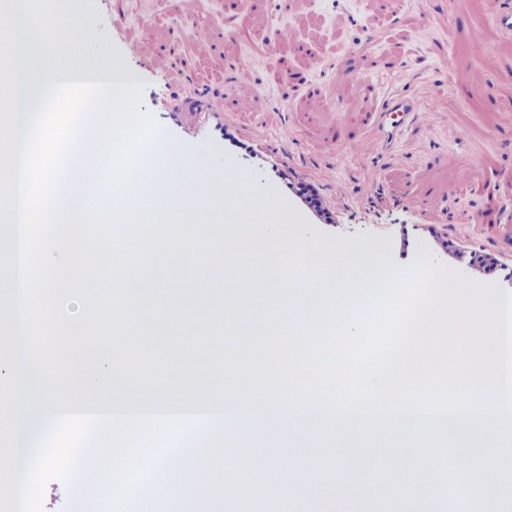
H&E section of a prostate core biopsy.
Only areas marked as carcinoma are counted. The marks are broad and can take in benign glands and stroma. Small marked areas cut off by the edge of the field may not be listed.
No carcinoma. Benign prostate.